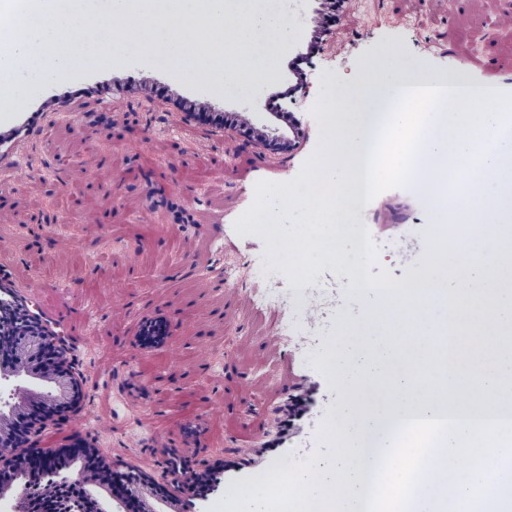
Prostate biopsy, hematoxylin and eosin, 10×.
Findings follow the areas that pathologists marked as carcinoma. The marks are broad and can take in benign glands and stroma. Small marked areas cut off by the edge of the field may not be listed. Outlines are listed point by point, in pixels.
No carcinoma. Benign prostate.